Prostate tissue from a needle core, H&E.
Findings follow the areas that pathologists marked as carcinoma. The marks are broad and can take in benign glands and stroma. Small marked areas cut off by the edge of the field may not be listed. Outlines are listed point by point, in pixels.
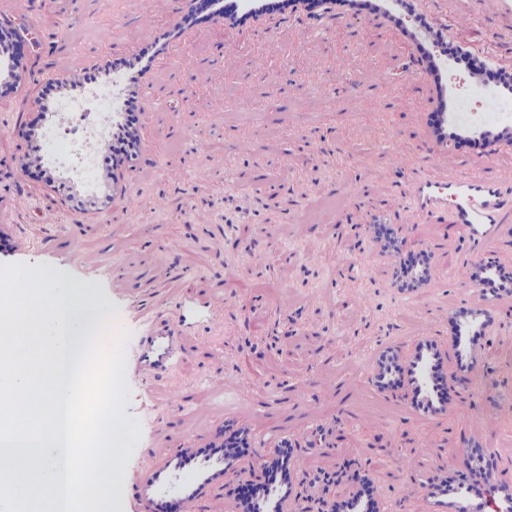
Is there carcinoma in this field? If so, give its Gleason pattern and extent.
No carcinoma. Benign prostate.